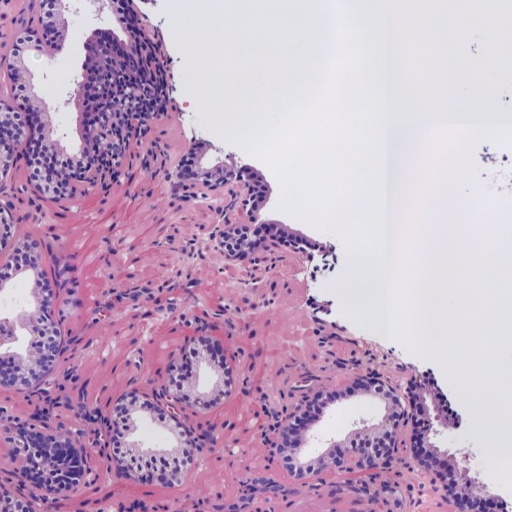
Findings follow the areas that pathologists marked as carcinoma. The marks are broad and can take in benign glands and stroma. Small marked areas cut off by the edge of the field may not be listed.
Prostate tissue from a needle core, H&E.
No carcinoma. Benign prostate.